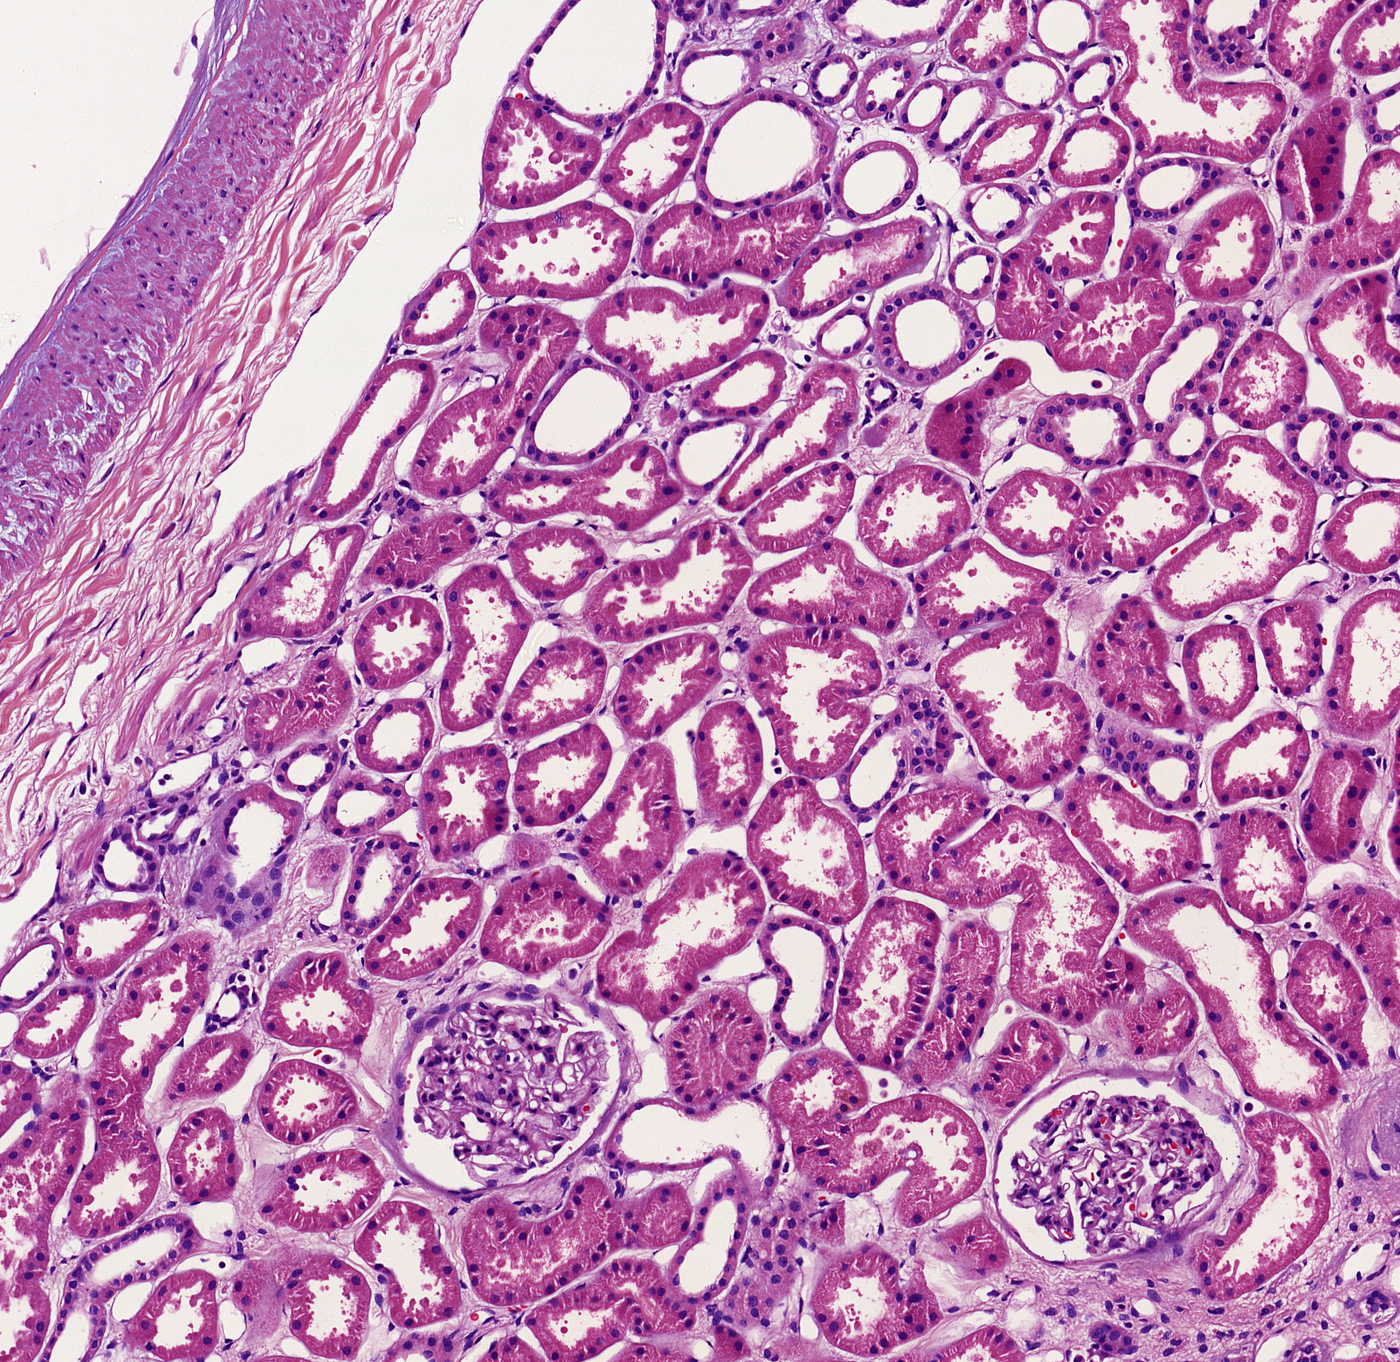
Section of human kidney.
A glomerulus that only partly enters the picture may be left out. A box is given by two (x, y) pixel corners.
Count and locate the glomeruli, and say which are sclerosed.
2 glomeruli, none sclerosed.
Normal:
- (393, 980)-(630, 1210)
- (984, 1064)-(1253, 1265)